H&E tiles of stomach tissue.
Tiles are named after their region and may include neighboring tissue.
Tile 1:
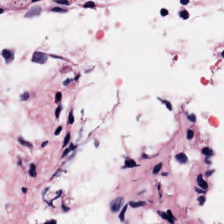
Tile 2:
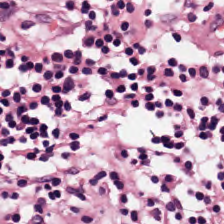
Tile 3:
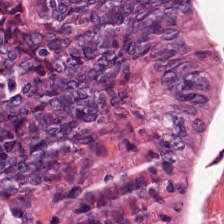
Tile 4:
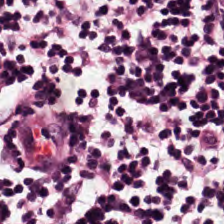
Tile 1: mucin.
Tile 2: lymphocyte aggregate.
Tile 3: tumor epithelium.
Tile 4: lymphocyte aggregate.